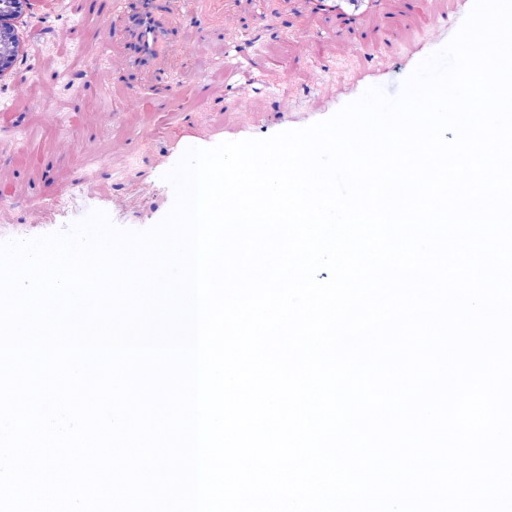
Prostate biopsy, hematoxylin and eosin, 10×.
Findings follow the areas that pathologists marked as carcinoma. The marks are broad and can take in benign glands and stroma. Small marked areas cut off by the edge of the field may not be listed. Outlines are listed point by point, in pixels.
Adenocarcinoma, Gleason pattern 3 in about 5% of the tissue.
Pattern 3:
(75, 0) (0, 0) (0, 84) (19, 81) (46, 60) (52, 61) (57, 48) (49, 29) (49, 9)